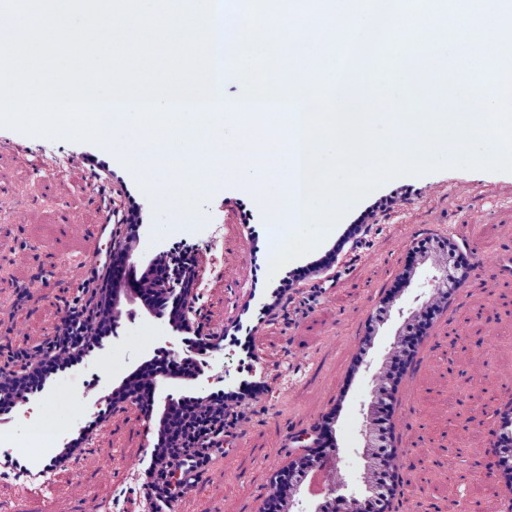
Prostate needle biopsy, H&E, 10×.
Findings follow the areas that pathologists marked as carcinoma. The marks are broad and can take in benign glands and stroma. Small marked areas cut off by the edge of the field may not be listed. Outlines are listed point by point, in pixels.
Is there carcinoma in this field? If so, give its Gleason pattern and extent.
No carcinoma. Benign prostate.